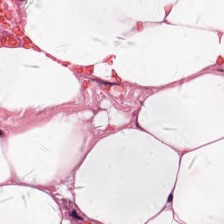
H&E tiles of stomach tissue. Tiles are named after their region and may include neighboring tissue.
Tissue class: adipose tissue.